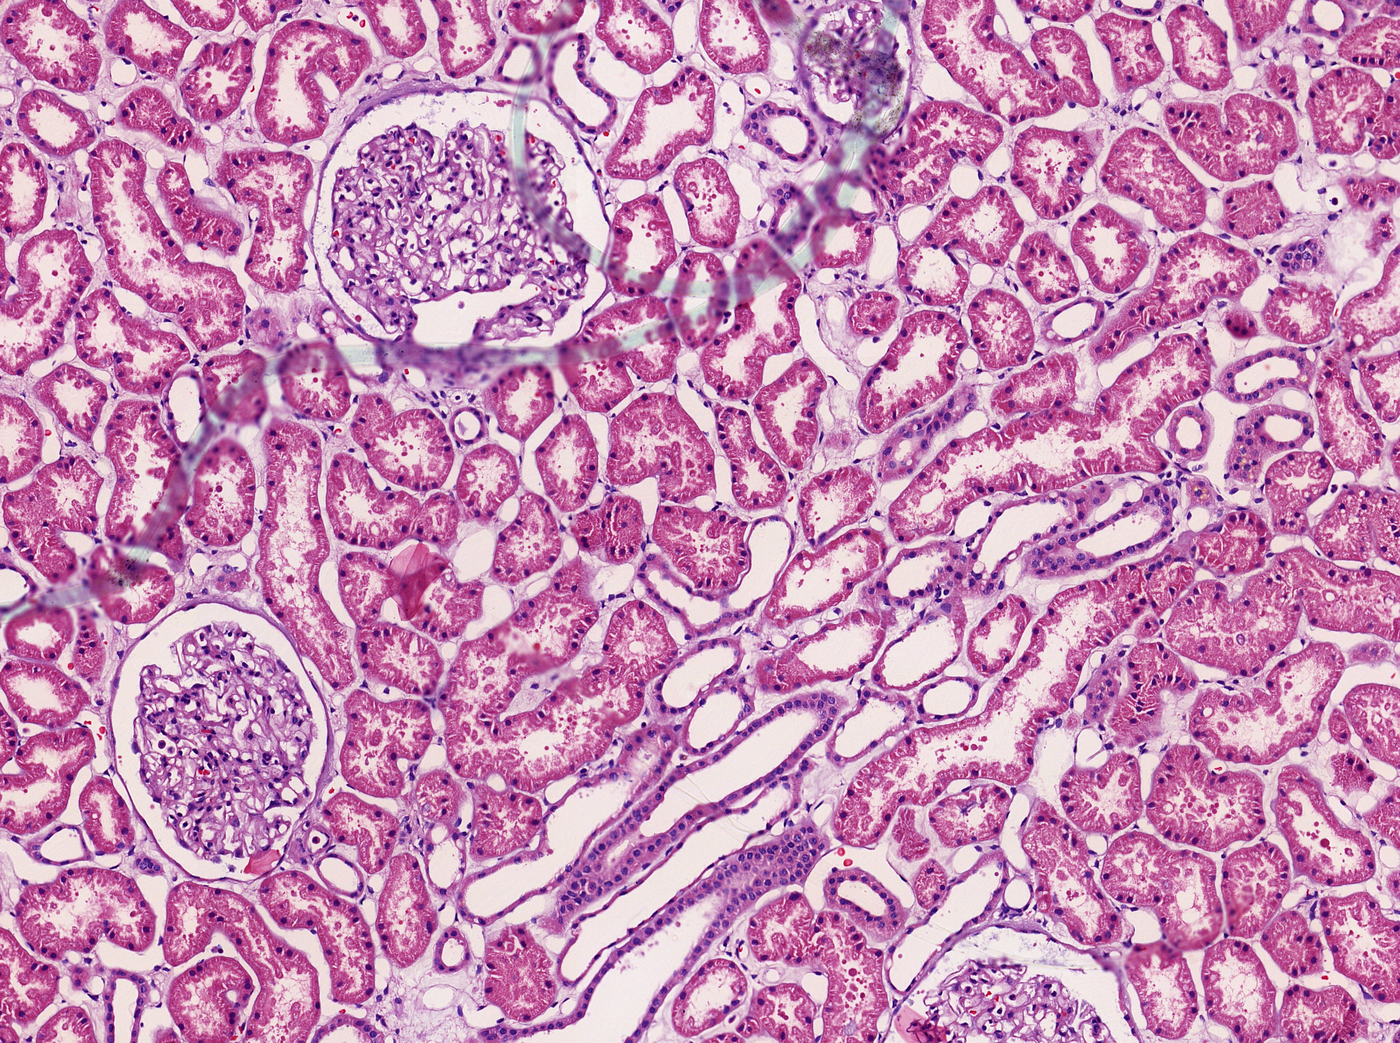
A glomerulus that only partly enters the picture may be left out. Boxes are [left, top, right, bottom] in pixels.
Renal histology.
3 glomeruli, none sclerotic.
Non-sclerosed:
- [111, 596, 333, 896]
- [294, 78, 641, 380]
- [791, 0, 915, 145] (cut by the edge)